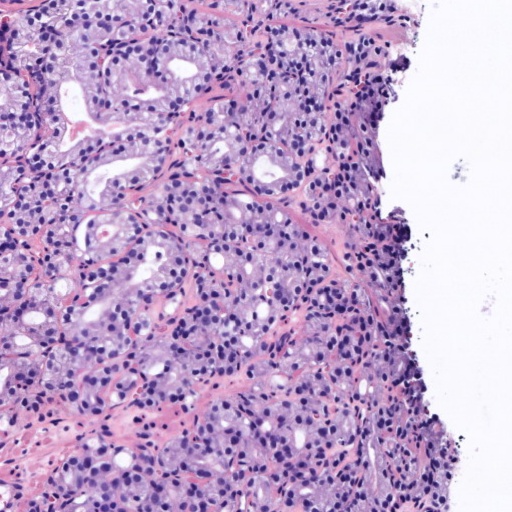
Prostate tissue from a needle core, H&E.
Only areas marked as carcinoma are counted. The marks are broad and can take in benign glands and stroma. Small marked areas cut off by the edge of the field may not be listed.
Adenocarcinoma of the prostate, Gleason pattern 4 in nearly all of the tissue.
Cribriform pattern: absent.